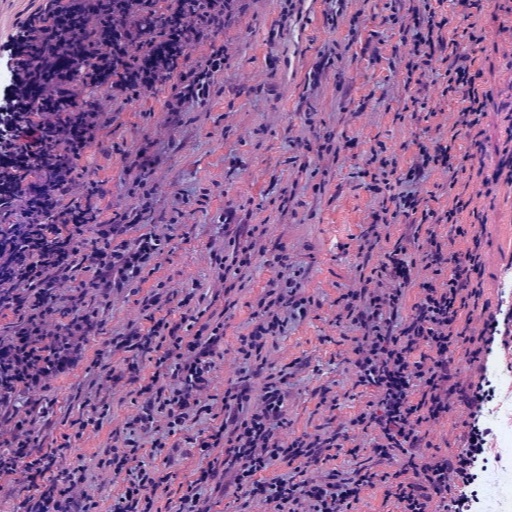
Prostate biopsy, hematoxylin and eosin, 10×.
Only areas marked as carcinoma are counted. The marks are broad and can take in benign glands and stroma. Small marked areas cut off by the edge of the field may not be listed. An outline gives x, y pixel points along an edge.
Adenocarcinoma of the prostate, Gleason pattern 5 in under 5% of the tissue.
Pattern 5:
31,511 214,510 206,496 172,481 115,480 78,489